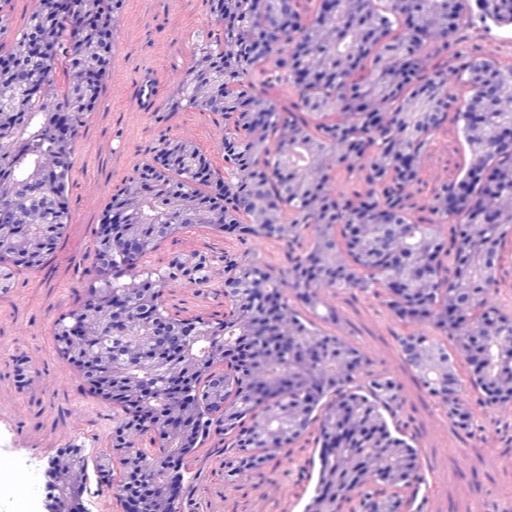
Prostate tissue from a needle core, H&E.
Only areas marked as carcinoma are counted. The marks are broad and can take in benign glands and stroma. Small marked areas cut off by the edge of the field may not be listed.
Adenocarcinoma of the prostate, Gleason pattern 4 in about 10% of the tissue.
Cribriform pattern: absent.